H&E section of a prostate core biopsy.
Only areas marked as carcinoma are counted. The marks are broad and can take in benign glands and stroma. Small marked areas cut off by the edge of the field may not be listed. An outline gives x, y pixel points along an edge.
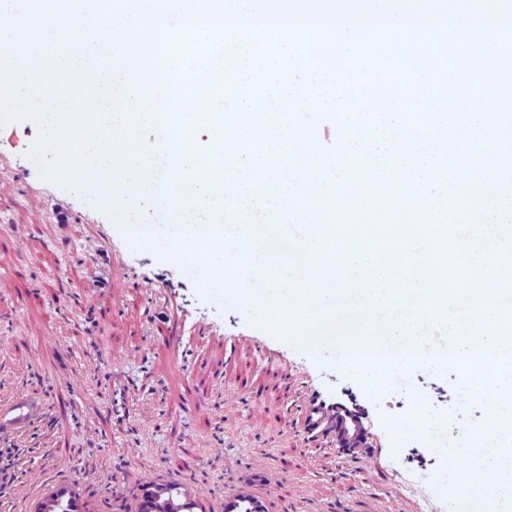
Diagnosis: prostatic adenocarcinoma
Gleason pattern 4: about 5% of the tissue
No cribriform glands.
Pattern 4:
110,510 95,496 87,481 76,480 71,481 69,484 58,485 50,489 36,503 33,511
123,511 204,511 202,498 195,490 180,481 153,475 138,481